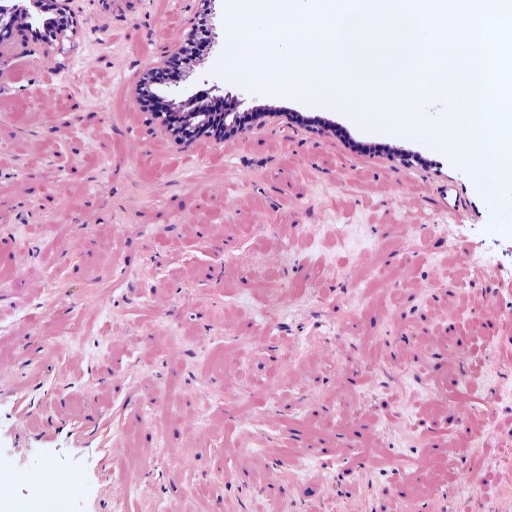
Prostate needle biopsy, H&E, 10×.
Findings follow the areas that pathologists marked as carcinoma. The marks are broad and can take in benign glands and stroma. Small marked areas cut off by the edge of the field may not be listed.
No carcinoma. Benign prostate.